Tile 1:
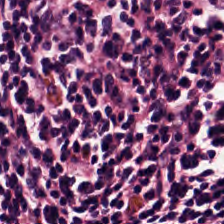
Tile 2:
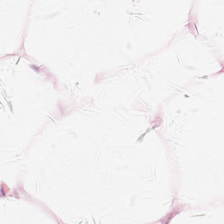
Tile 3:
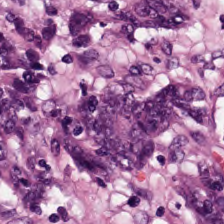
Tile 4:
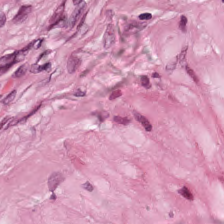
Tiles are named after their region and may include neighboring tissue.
Tiles from H&E slides of gastric cancer.
Tile 1: lymphocyte aggregate.
Tile 2: adipose tissue.
Tile 3: tumor epithelium.
Tile 4: stroma.